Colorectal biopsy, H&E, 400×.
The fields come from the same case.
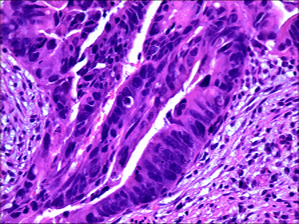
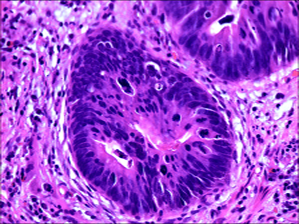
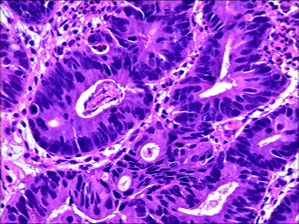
Diagnosis: adenocarcinoma.